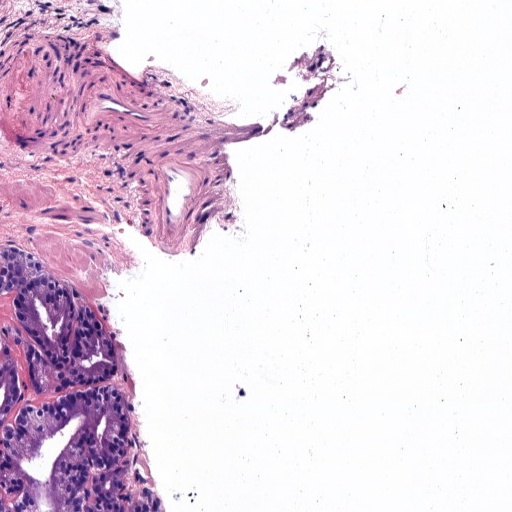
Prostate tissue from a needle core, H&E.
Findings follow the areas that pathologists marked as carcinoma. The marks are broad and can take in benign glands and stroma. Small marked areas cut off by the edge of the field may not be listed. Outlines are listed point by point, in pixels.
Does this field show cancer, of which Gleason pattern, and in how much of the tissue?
Yes: adenocarcinoma of the prostate, Gleason pattern 4.
Pattern 4 in about 35% of the tissue.
Cribriform pattern: absent.
Pattern 4:
1,247 0,297 9,298 18,323 0,326 0,487 7,511 153,511 147,501 126,496 135,424 114,385 119,351 88,303 43,274 43,262 18,247